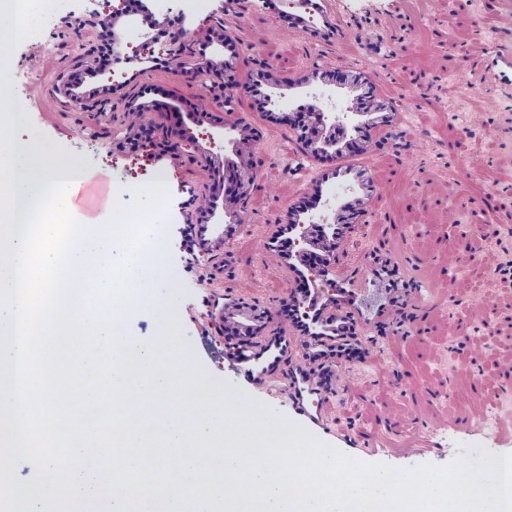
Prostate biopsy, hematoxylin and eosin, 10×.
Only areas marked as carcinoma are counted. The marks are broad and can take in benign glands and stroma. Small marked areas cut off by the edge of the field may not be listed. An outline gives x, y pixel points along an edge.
No carcinoma. Benign prostate.